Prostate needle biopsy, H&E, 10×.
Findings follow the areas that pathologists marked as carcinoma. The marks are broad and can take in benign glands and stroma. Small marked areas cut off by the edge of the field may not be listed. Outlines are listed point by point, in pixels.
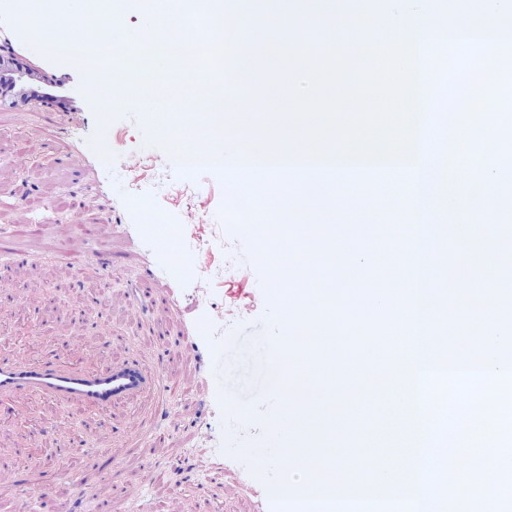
Benign prostatic tissue; no carcinoma.